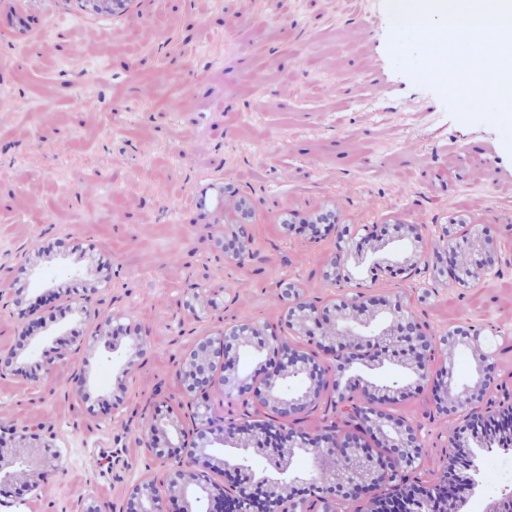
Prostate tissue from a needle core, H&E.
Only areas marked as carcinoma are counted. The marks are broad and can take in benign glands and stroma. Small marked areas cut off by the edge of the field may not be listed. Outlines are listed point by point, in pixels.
Adenocarcinoma of the prostate, Gleason pattern 3 in about 40% of the tissue.
Pattern 3:
505,354 471,319 412,301 432,239 402,214 358,232 335,293 195,342 130,300 119,250 87,228 48,239 0,296 3,392 85,420 142,415 126,490 80,492 67,511 194,511 194,494 203,511 304,511 383,489 436,457 507,375